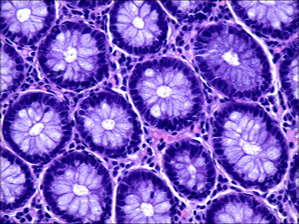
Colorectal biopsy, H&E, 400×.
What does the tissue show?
Normal colorectal mucosa.